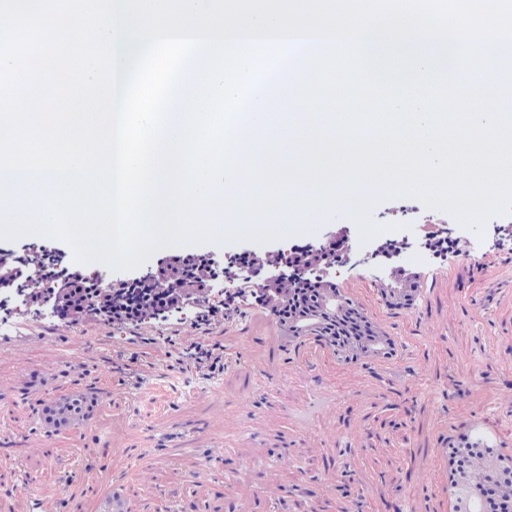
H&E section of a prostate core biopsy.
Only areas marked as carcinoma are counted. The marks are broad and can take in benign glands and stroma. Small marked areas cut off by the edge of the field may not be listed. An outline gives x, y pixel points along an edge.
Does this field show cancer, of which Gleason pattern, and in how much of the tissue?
Yes: adenocarcinoma of the prostate, Gleason pattern 4.
Pattern 4 in about 40% of the tissue.
No cribriform glands.
Pattern 4:
(0, 400) (19, 420) (77, 425) (100, 400) (87, 365) (115, 397) (134, 395) (148, 382) (151, 346) (181, 380) (232, 375) (241, 359) (230, 349) (227, 329) (202, 309) (216, 304) (286, 329) (307, 349) (362, 374) (391, 366) (393, 352) (377, 335) (368, 307) (406, 313) (418, 308) (426, 283) (421, 275) (344, 277) (324, 262) (282, 252) (110, 278) (0, 247)
(511, 410) (468, 418) (448, 430) (438, 481) (440, 511) (511, 511)